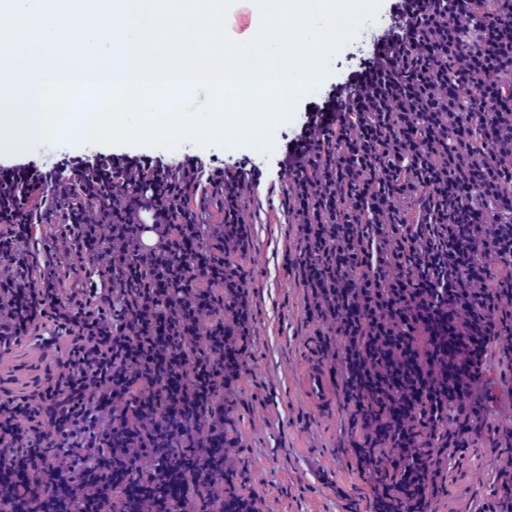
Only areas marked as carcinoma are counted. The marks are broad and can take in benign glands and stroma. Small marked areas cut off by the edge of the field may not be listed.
Prostate biopsy, hematoxylin and eosin, 10×.
Diagnosis: prostatic adenocarcinoma
Gleason pattern 5: about 80% of the tissue